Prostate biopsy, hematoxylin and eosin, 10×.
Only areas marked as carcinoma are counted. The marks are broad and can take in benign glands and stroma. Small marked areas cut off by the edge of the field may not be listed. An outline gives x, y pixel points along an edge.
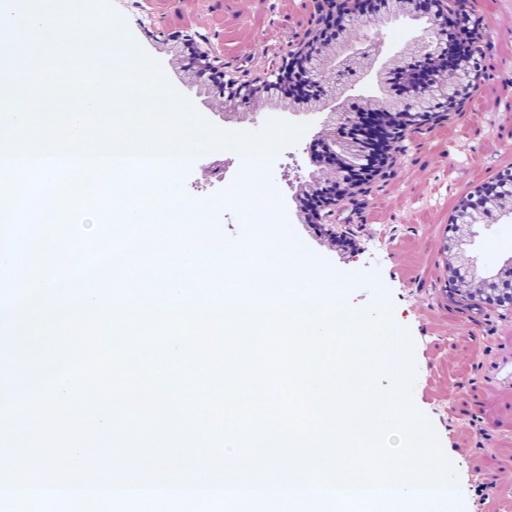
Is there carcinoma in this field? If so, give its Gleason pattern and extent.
No carcinoma. Benign prostate.